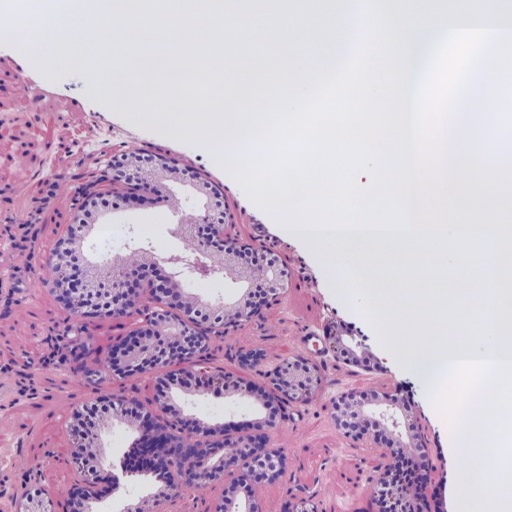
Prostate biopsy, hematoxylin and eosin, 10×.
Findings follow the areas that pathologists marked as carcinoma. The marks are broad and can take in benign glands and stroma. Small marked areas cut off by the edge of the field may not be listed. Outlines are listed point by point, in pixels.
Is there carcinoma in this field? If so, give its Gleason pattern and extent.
No carcinoma. Benign prostate.